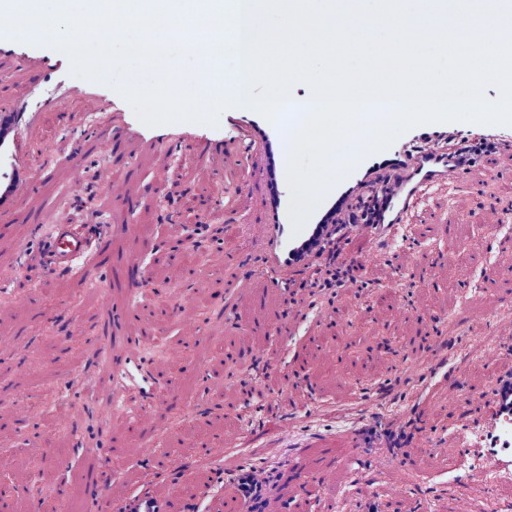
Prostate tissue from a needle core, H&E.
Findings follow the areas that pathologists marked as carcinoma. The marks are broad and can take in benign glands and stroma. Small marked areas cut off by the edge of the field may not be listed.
No carcinoma. Benign prostate.